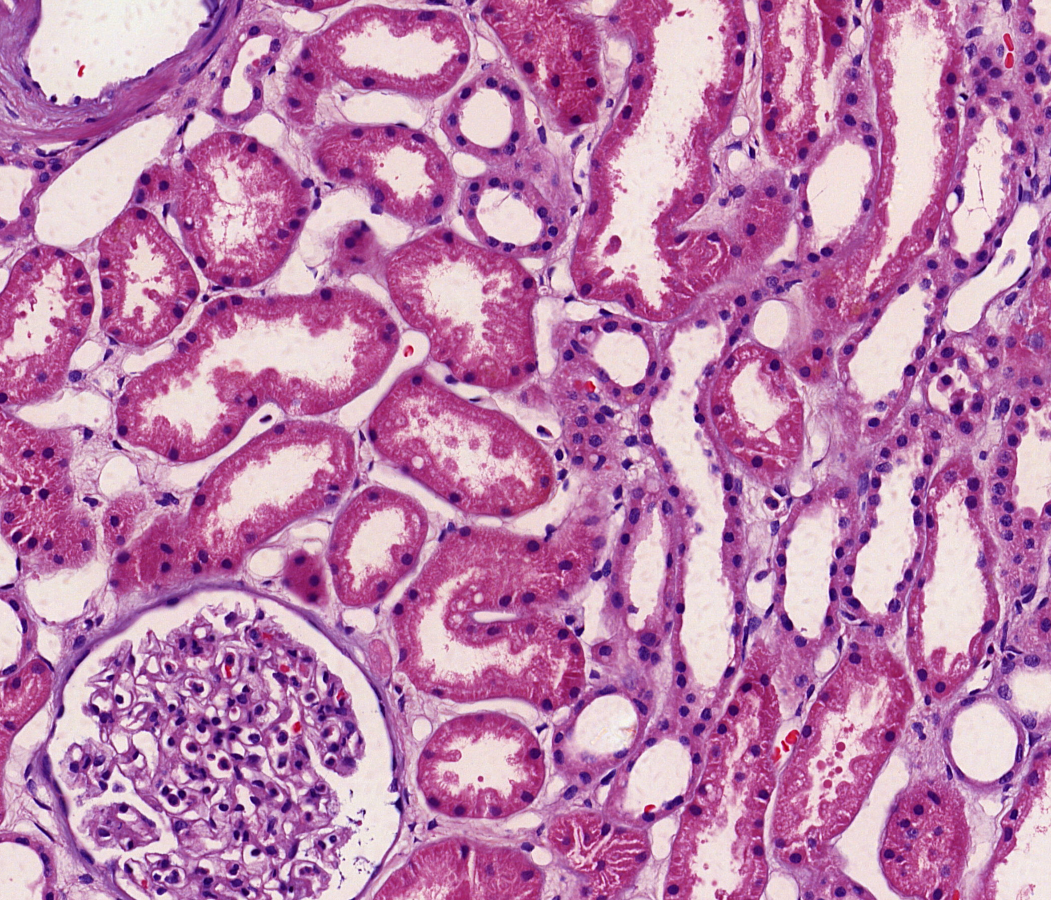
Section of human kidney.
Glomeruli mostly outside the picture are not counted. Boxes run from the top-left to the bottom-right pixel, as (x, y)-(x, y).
Normal glomerulus: (39, 580)-(417, 899) (cut by the edge)
One normal glomerulus.